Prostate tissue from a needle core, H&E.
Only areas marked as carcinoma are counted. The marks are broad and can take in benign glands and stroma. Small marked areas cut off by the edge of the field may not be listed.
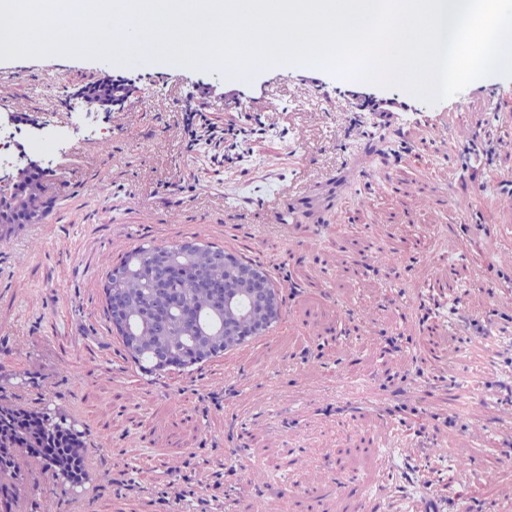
Adenocarcinoma, Gleason pattern 4 in about 20% of the tissue.
No cribriform glands.